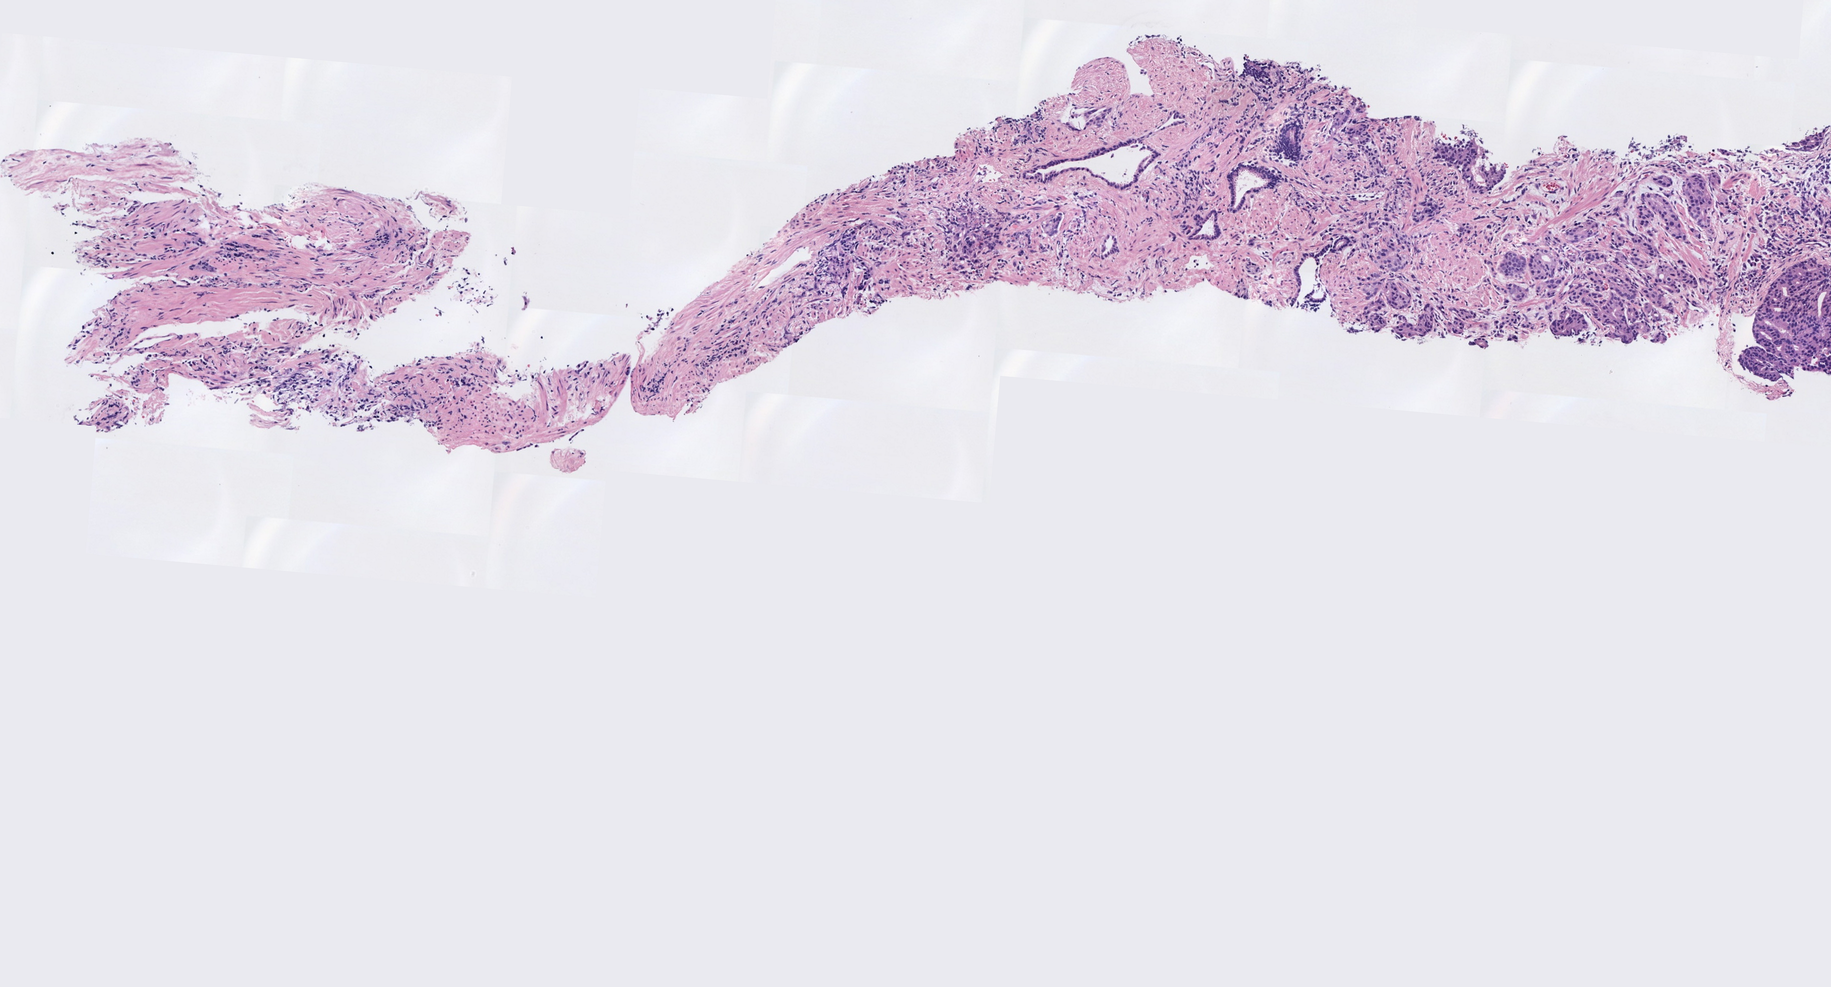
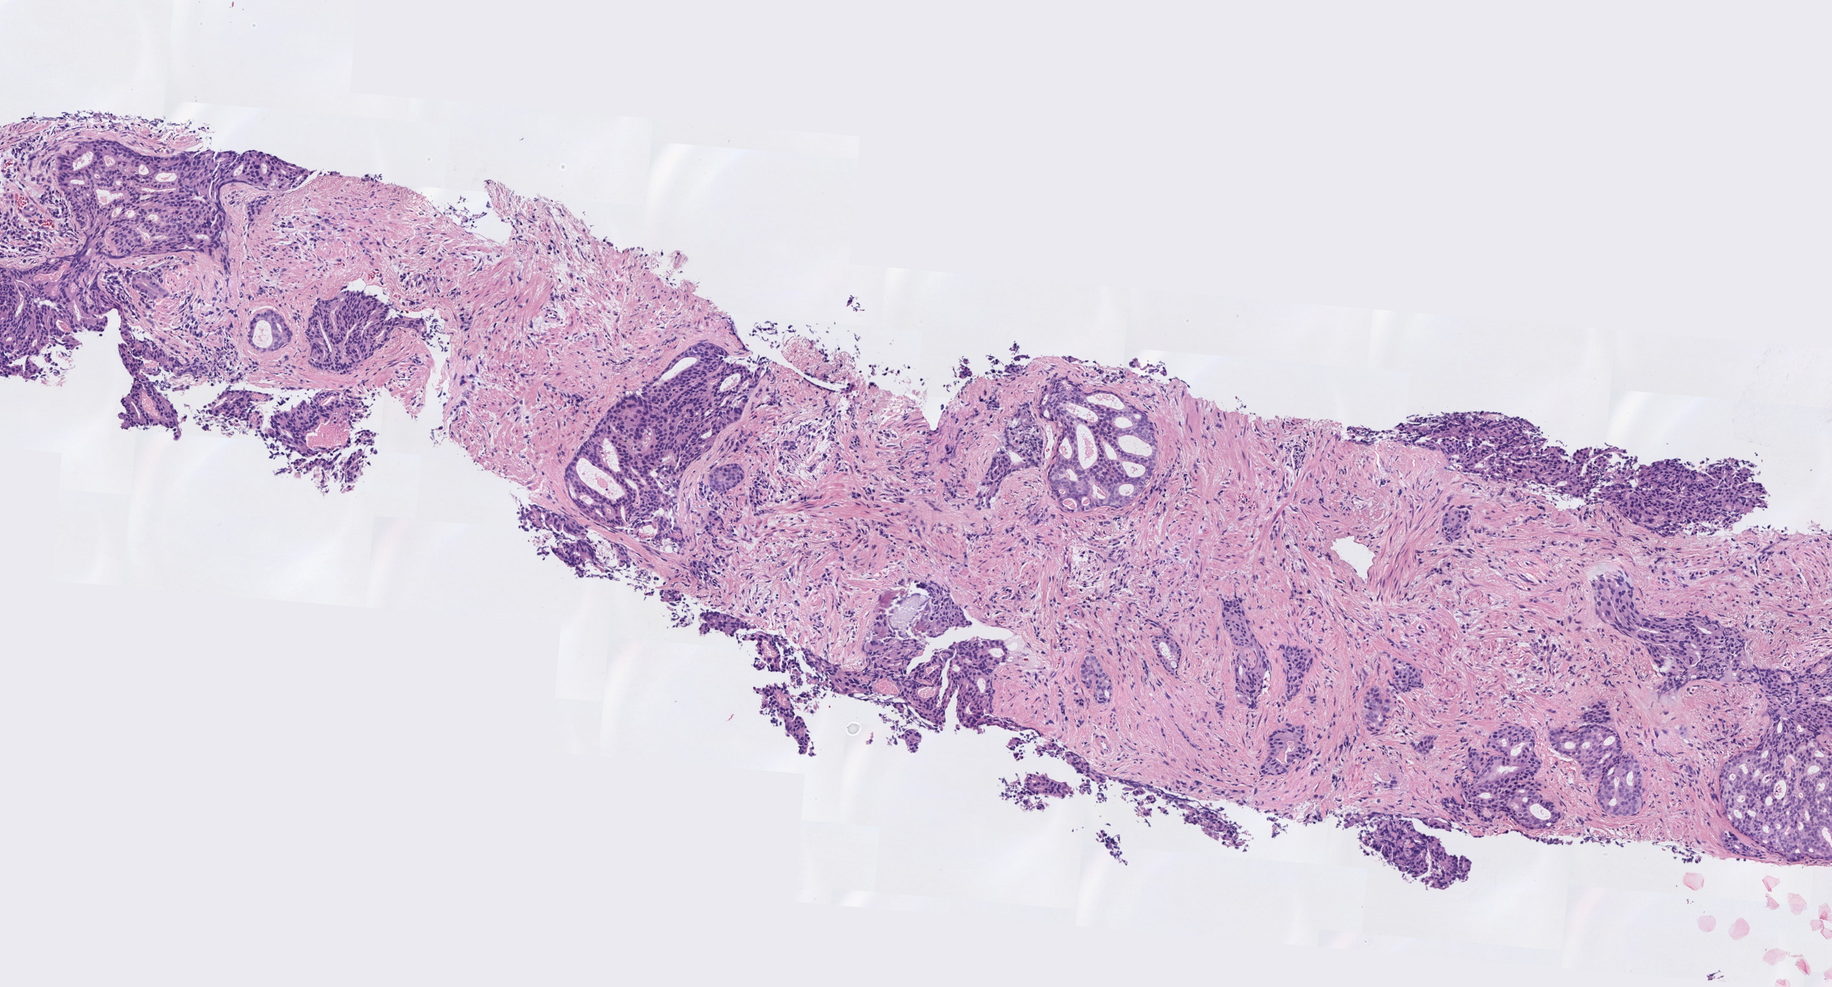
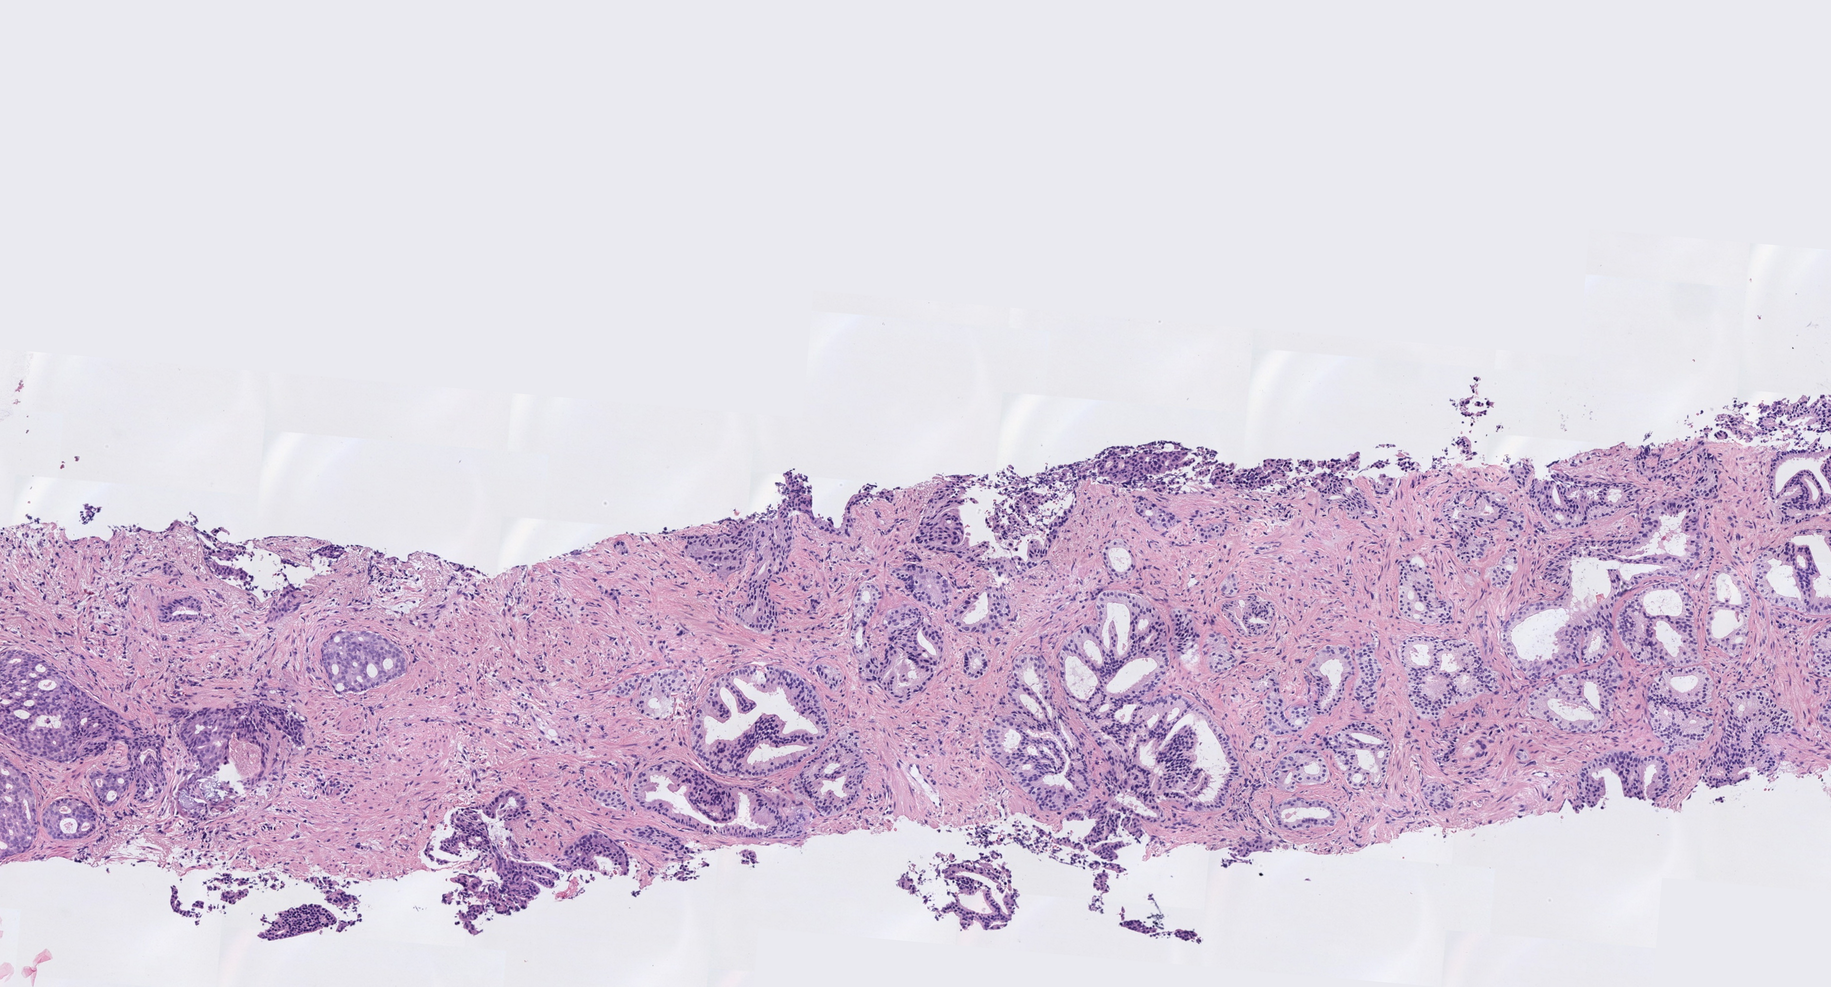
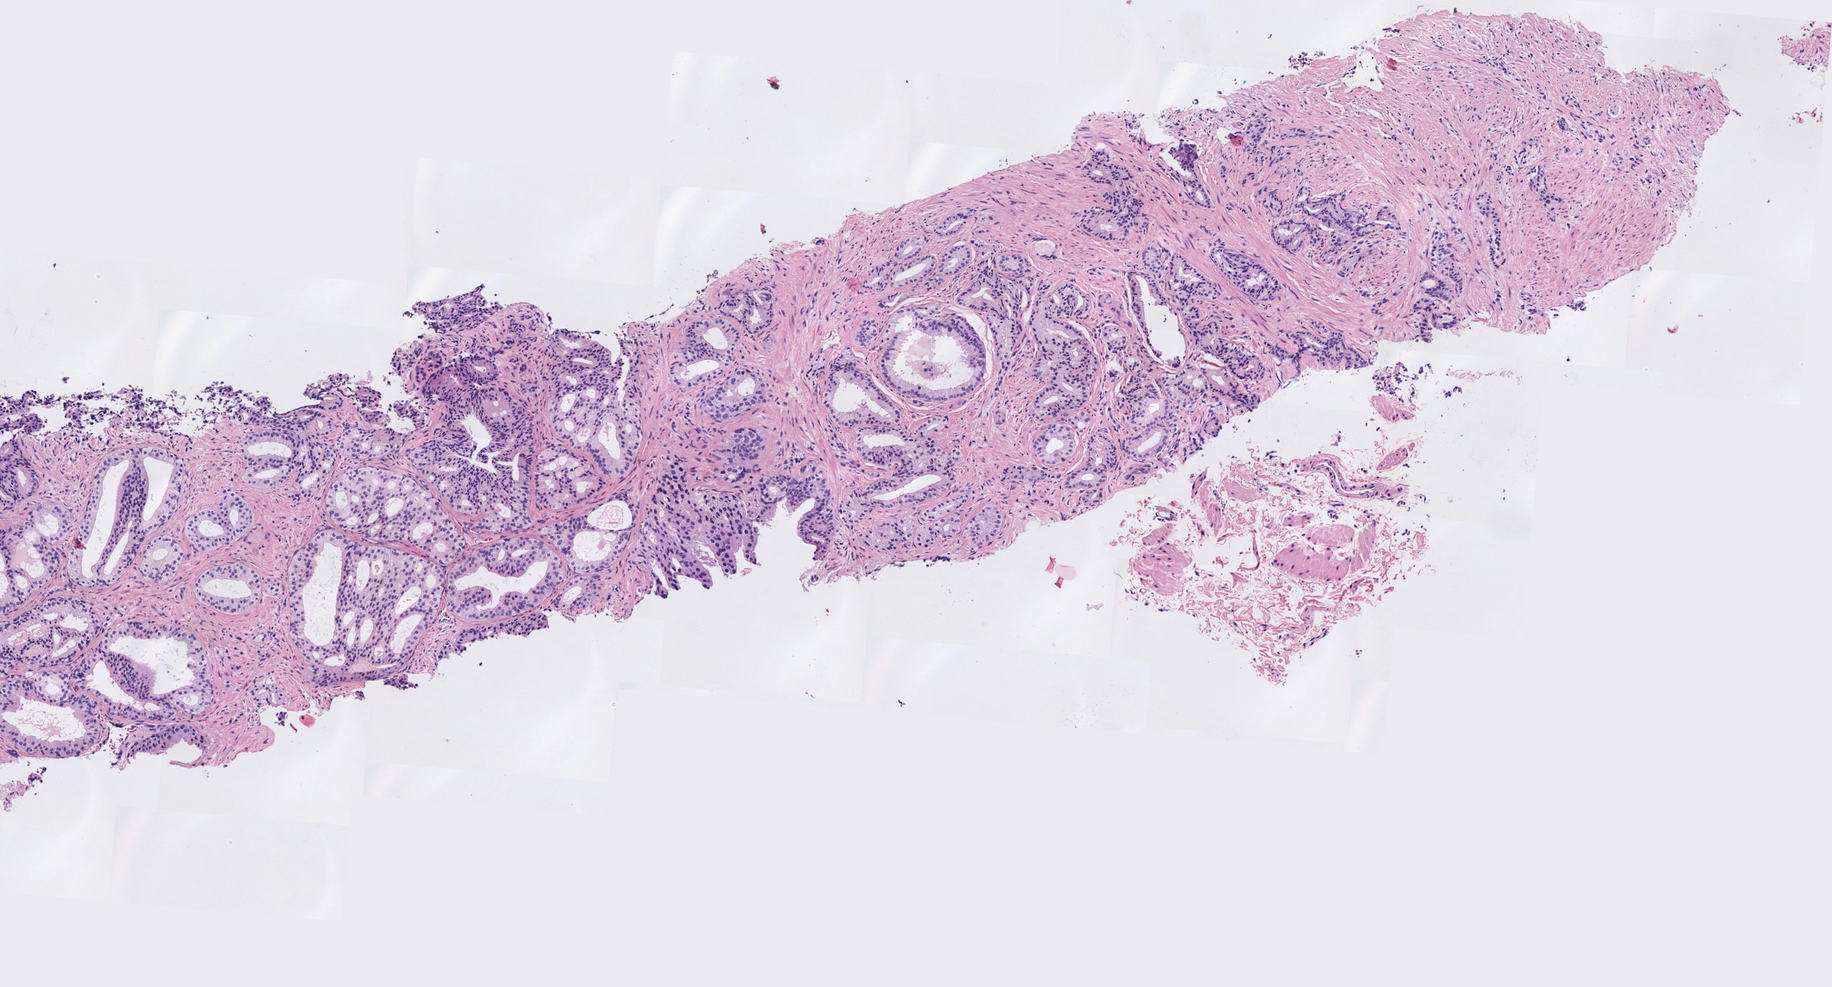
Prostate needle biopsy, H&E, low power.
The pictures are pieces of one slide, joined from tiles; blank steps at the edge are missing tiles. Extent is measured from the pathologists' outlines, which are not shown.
Adenocarcinoma of the prostate, Gleason score 4+5=9, grade group 5.
Carcinoma involves about 45% of the tissue.
Cribriform pattern 4 is present.